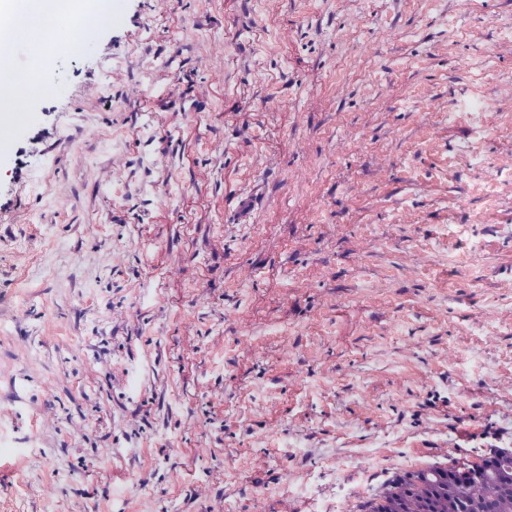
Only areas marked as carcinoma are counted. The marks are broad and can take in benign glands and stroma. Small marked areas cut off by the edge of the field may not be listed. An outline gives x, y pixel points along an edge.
Prostate biopsy, hematoxylin and eosin, 10×.
Diagnosis: adenocarcinoma of the prostate
Gleason pattern 4: under 5% of the tissue
Cribriform pattern: absent.
Pattern 4:
511,458 479,450 440,469 398,472 362,511 511,511